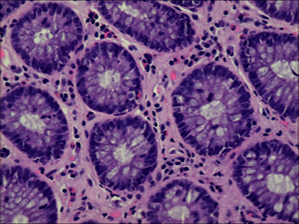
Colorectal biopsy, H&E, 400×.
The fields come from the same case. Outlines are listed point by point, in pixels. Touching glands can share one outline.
Crypts in the picture above:
0,20 14,8 23,3 24,0 0,0
11,85 0,97 0,132 42,163 51,156 57,158 68,134 57,103 45,91 20,83
0,164 0,223 55,223 56,207 47,184 20,166
36,2 22,18 13,21 11,40 26,64 50,74 63,67 71,51 76,53 83,47 81,24 75,13 61,3
101,41 87,49 83,58 77,60 78,92 91,108 119,115 132,109 140,100 139,72 133,58 123,47
138,116 97,122 92,128 90,155 104,187 132,190 155,167 154,134 148,122
91,0 119,30 159,51 183,48 192,40 188,16 156,0
142,221 217,223 218,205 203,188 185,179 174,180 150,197 148,211
209,63 195,69 173,91 173,106 183,139 200,154 212,155 239,145 255,120 248,107 249,94 227,68
239,155 233,177 246,197 264,209 264,216 276,215 298,223 298,155 278,140 258,143 246,156
249,32 240,45 241,63 251,82 282,119 298,116 298,36
249,0 271,17 292,24 298,23 298,0
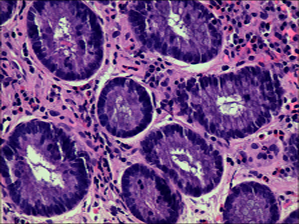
Crypts in the picture above:
16,0 0,0 0,24 9,18 11,15 11,10 15,6
20,123 0,147 0,174 13,201 25,214 51,216 71,210 89,184 73,141 47,122
33,0 27,14 27,31 39,60 59,78 89,78 100,65 103,33 92,11 81,0
109,79 99,95 99,120 111,134 132,136 150,121 152,106 149,96 141,85 131,79
128,167 122,176 122,192 131,213 144,223 174,223 179,204 164,181 142,164
128,14 139,39 151,51 198,63 213,58 220,46 222,27 198,0 138,0
150,132 141,142 140,152 148,161 168,173 180,192 198,196 208,192 219,182 222,159 197,133 186,130 179,124 166,125 155,133
284,90 276,75 271,78 257,66 217,77 190,78 178,86 178,114 186,114 189,122 198,121 209,133 228,141 254,132 276,114
230,186 223,210 224,223 275,223 278,217 277,202 266,185 242,182
Findings: benign colorectal glands without dysplasia.